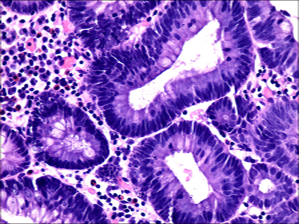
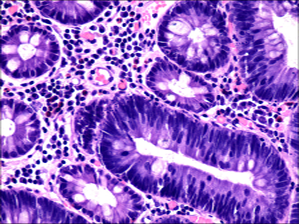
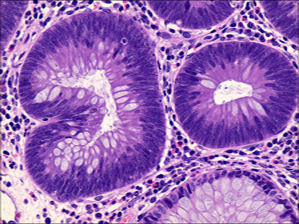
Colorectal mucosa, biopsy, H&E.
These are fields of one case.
Impression: low-grade intraepithelial neoplasia.